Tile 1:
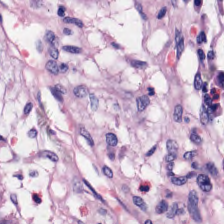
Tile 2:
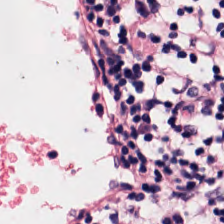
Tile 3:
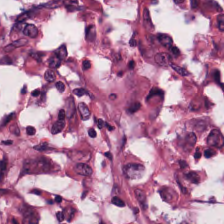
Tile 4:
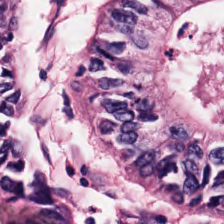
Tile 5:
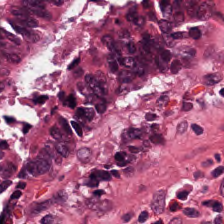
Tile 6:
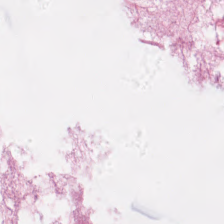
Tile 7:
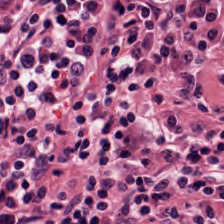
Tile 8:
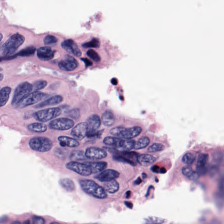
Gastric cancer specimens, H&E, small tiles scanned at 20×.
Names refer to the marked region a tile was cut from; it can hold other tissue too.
Tile 1: stroma.
Tile 2: lymphocyte aggregate.
Tile 3: tumor epithelium.
Tile 4: tumor epithelium.
Tile 5: tumor epithelium.
Tile 6: mucin.
Tile 7: lymphocyte aggregate.
Tile 8: tumor epithelium.